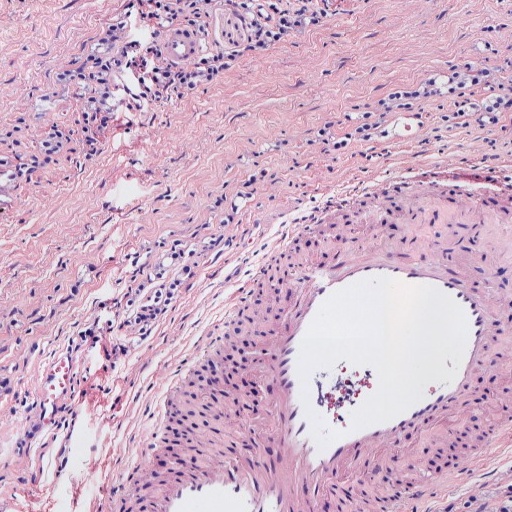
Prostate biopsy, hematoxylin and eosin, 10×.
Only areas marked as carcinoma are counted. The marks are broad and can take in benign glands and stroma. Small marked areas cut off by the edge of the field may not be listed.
Diagnosis: prostatic adenocarcinoma
Gleason pattern 5: about 30% of the tissue
Gleason pattern 4: under 5% of the tissue